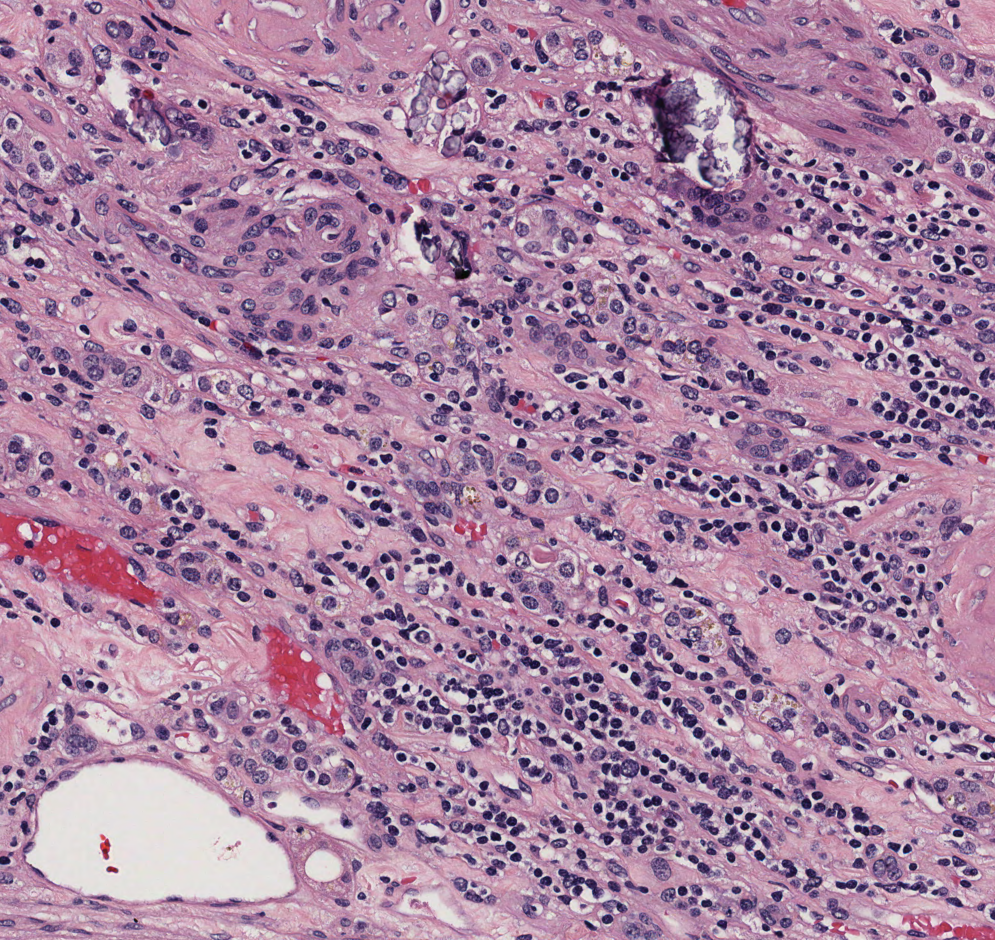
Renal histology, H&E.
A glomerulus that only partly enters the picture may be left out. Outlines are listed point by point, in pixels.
Sclerosed glomerulus: 177,0 201,43 294,83 388,92 460,35 459,0 (cut by the edge)
One sclerosed glomerulus.